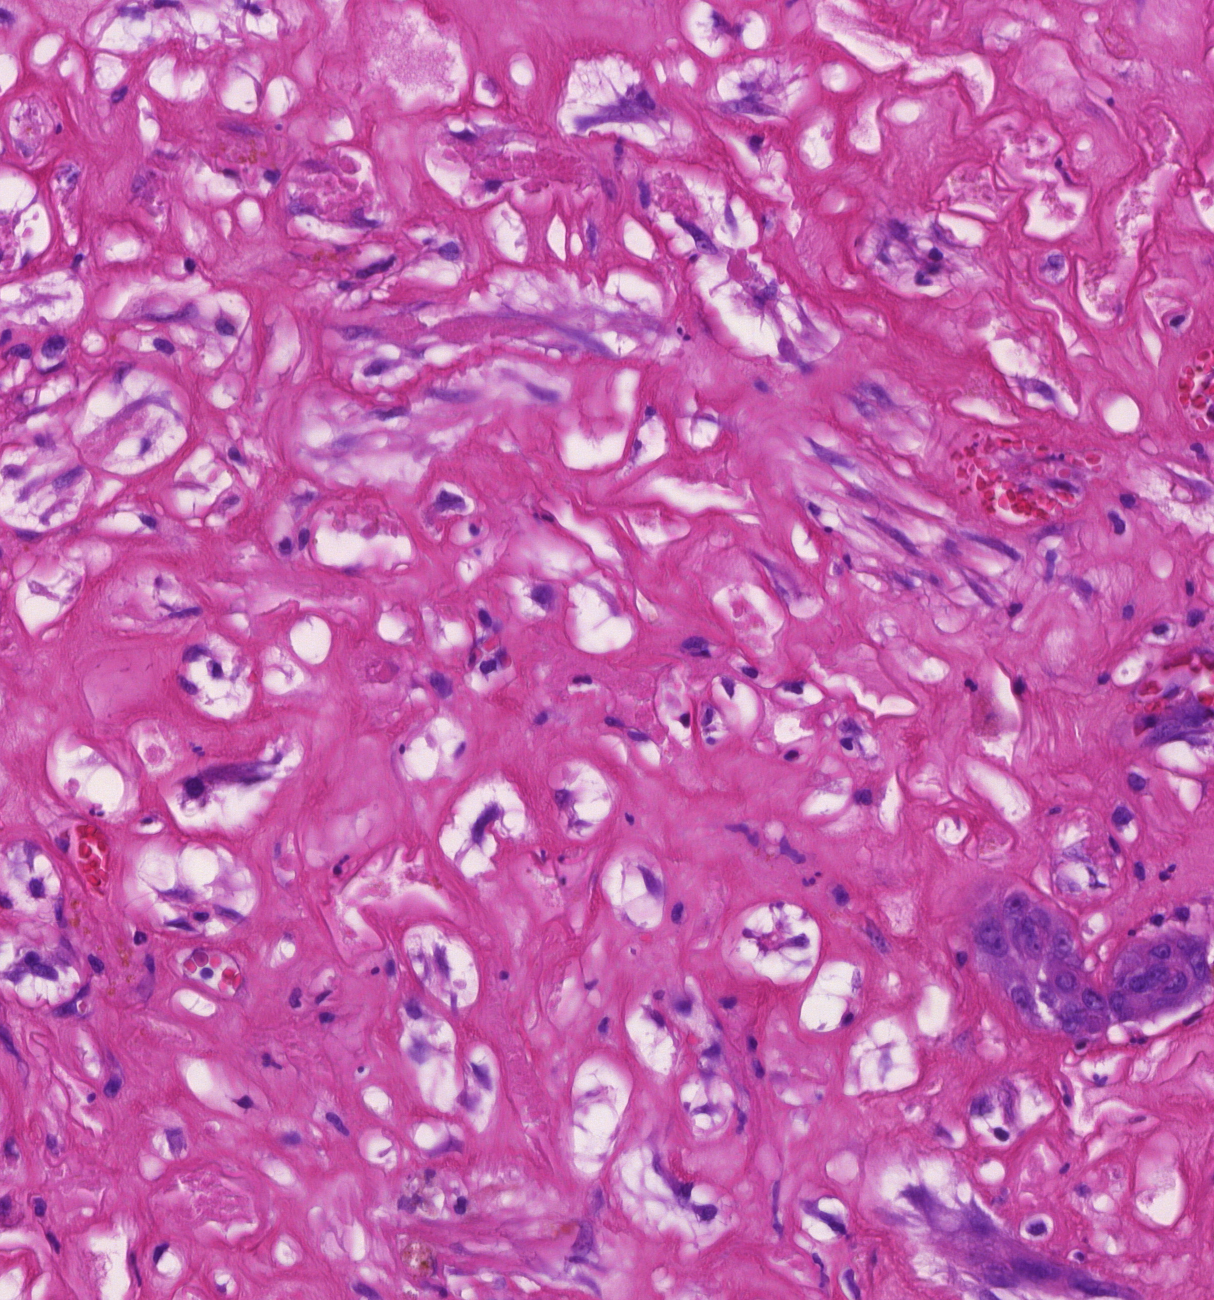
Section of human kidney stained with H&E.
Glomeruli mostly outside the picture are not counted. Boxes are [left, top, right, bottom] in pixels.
No glomeruli in this field.